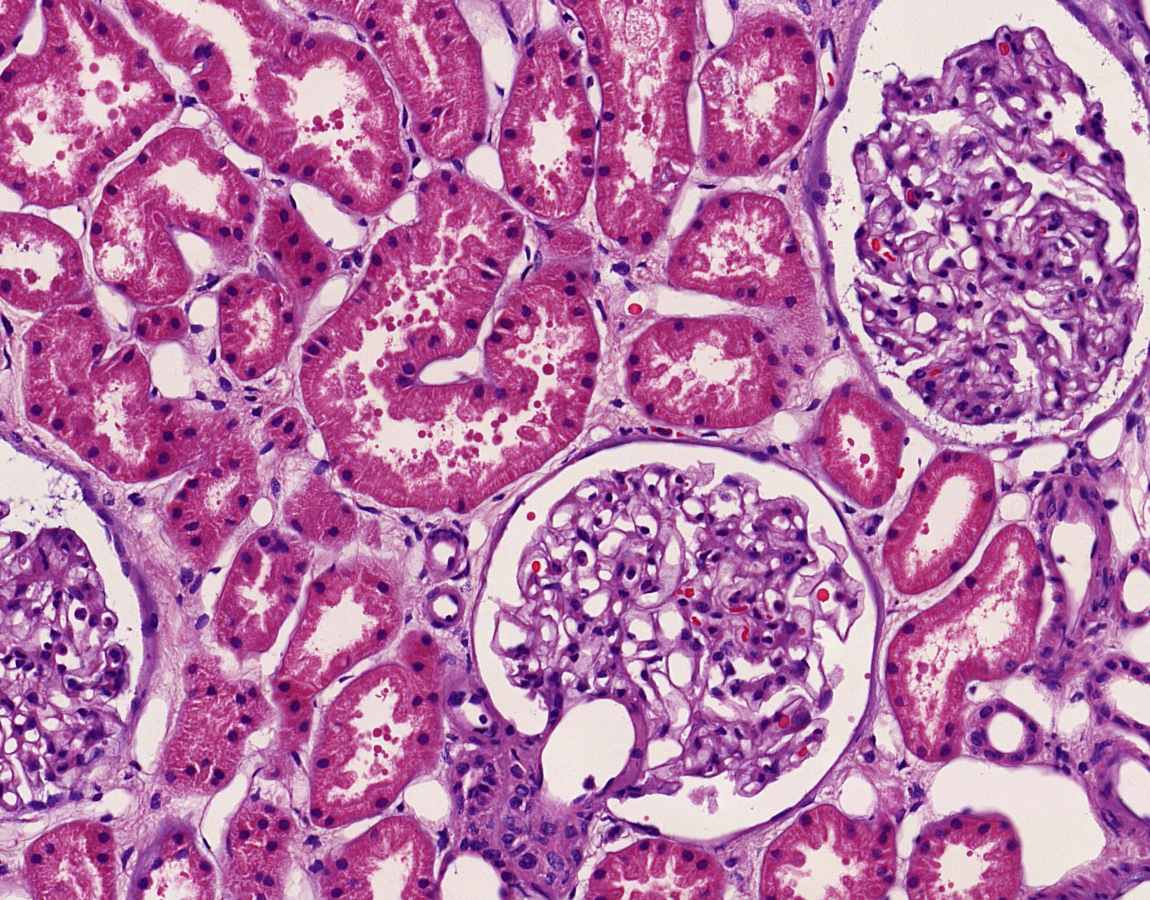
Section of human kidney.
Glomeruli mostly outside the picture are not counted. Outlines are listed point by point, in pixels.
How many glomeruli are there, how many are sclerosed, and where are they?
3 glomeruli, none sclerosed.
Normal:
- 113,438 0,430 0,857 52,850 183,748 195,581 (cut by the edge)
- 690,429 553,449 463,550 457,684 534,794 654,854 788,840 872,732 901,607 845,479
- 865,0 815,54 779,181 792,318 878,424 1005,471 1137,428 1149,37 1098,0 (cut by the edge)